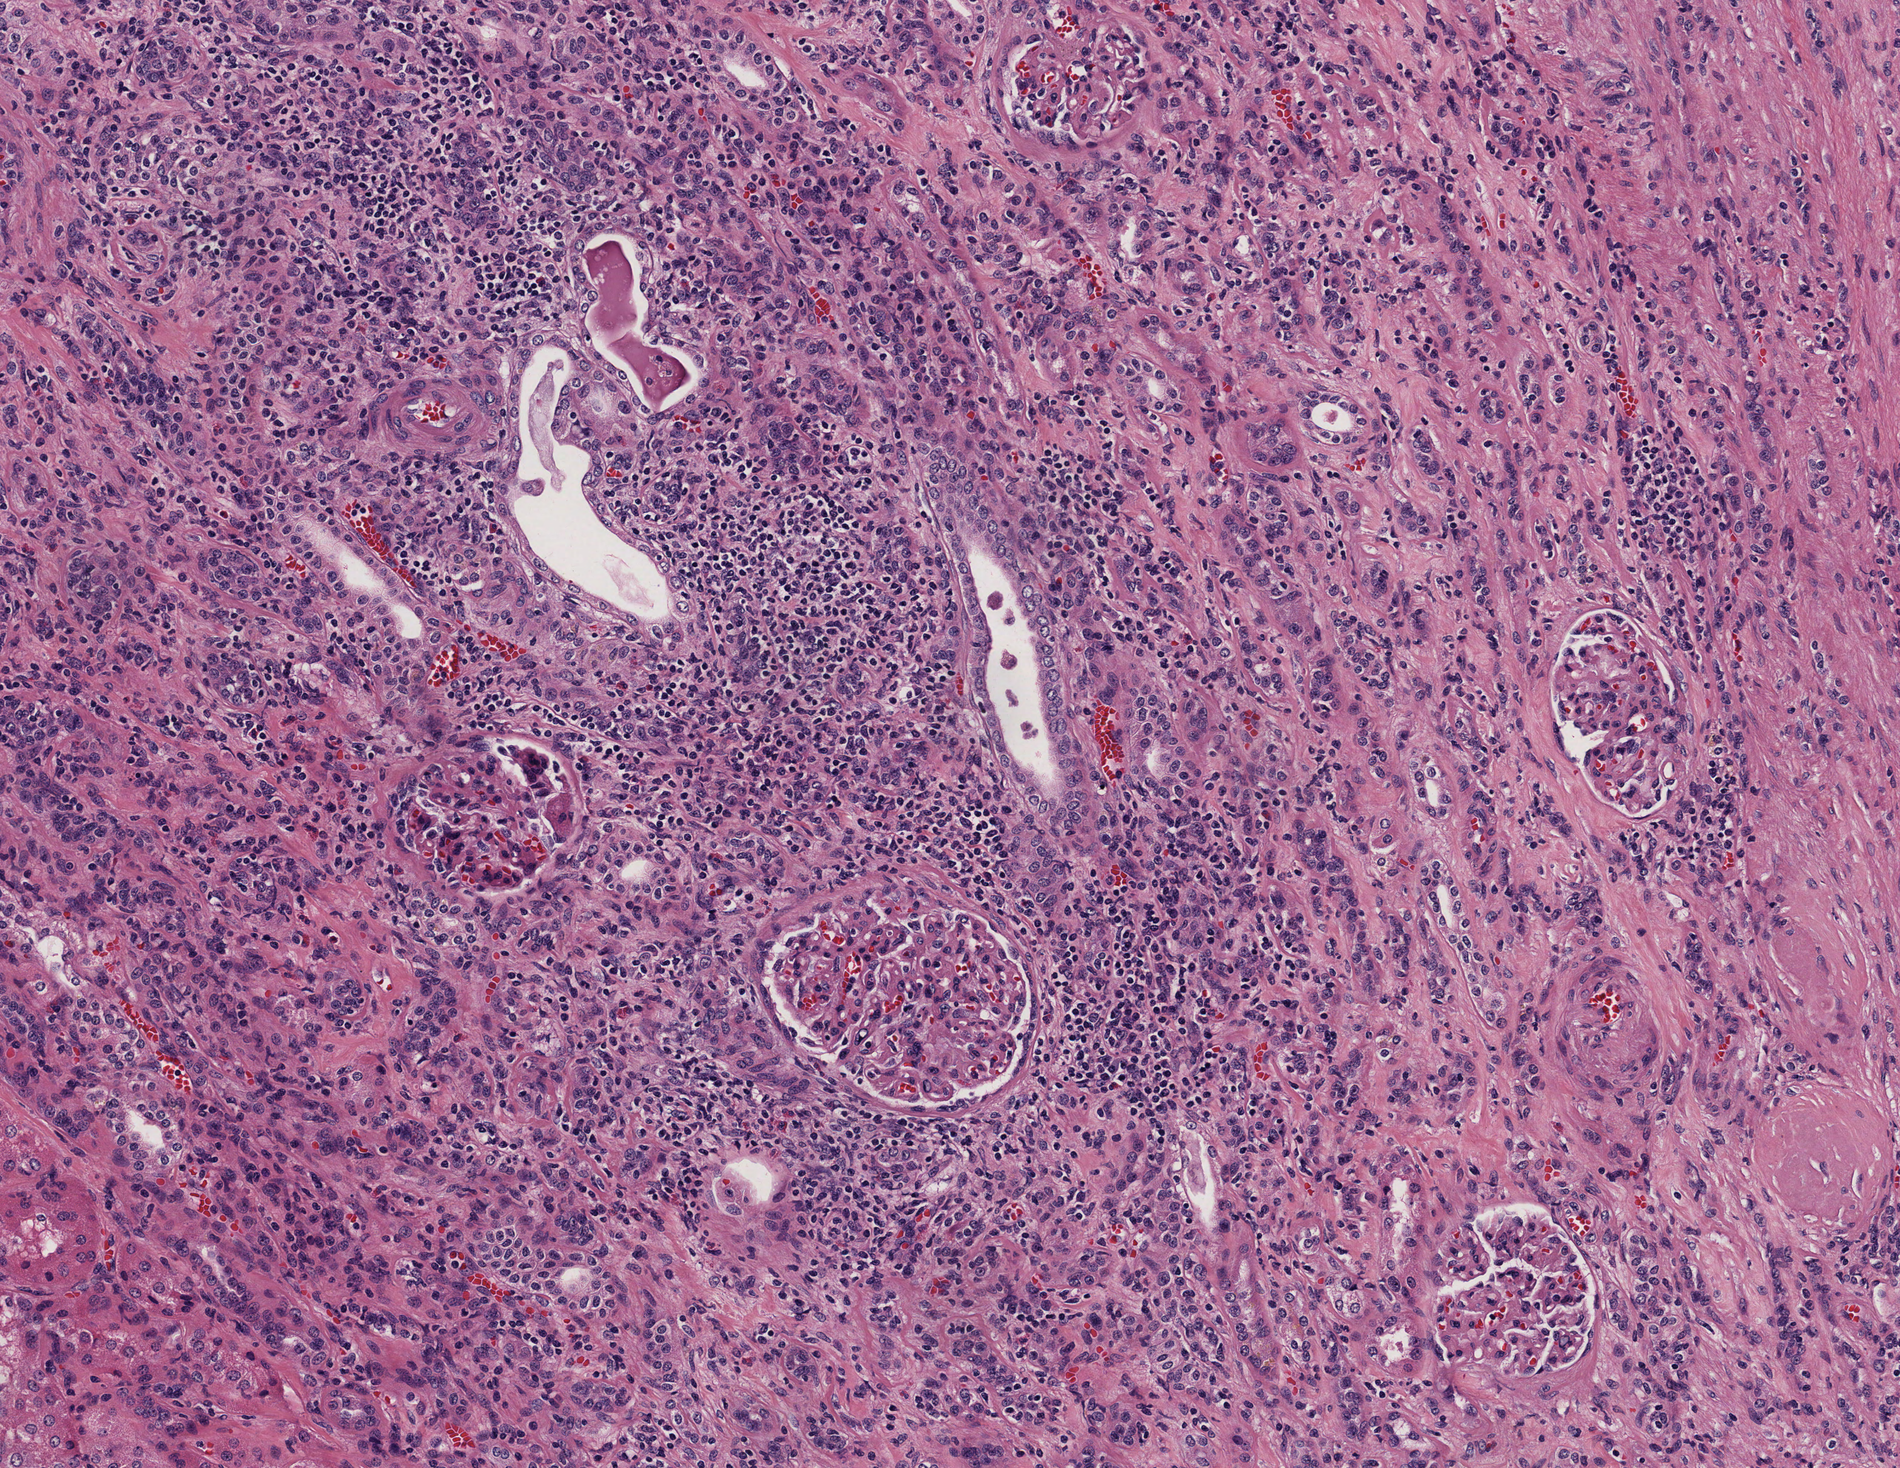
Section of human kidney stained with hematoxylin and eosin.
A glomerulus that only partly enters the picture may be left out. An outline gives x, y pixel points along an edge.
6 glomeruli: 5 non-sclerosed and 1 sclerotic.
Sclerotic:
- (1813, 1085) (1778, 1099) (1754, 1157) (1779, 1208) (1808, 1228) (1847, 1235) (1882, 1214) (1895, 1184) (1895, 1140) (1880, 1105) (1860, 1090)
Non-sclerosed:
- (567, 737) (476, 732) (400, 767) (378, 807) (386, 852) (415, 885) (457, 902) (501, 903) (576, 856) (594, 814) (593, 771)
- (768, 923) (746, 964) (761, 1009) (795, 1051) (864, 1103) (957, 1120) (999, 1102) (1031, 1071) (1040, 977) (1019, 935) (986, 904) (895, 878) (808, 898)
- (1143, 26) (1101, 15) (1022, 29) (1000, 54) (992, 96) (1007, 133) (1045, 153) (1070, 155) (1126, 141) (1146, 106) (1155, 66)
- (1544, 1203) (1510, 1198) (1452, 1224) (1434, 1256) (1426, 1335) (1439, 1368) (1475, 1388) (1554, 1386) (1588, 1368) (1603, 1296) (1586, 1256)
- (1579, 611) (1558, 640) (1546, 675) (1550, 746) (1584, 793) (1621, 822) (1658, 819) (1684, 793) (1700, 728) (1696, 685) (1677, 652) (1619, 609)